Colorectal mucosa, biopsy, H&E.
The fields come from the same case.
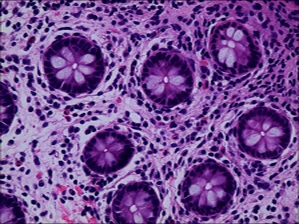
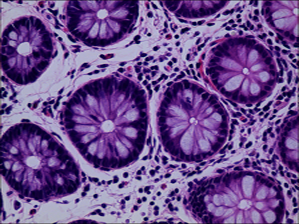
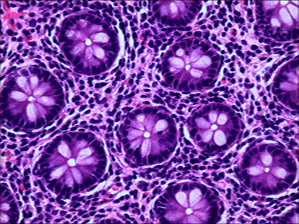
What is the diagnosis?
Bland colorectal crypts without dysplasia.